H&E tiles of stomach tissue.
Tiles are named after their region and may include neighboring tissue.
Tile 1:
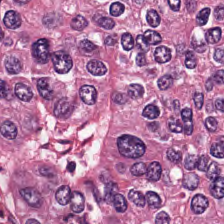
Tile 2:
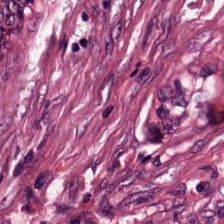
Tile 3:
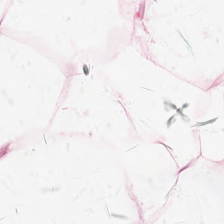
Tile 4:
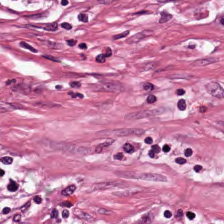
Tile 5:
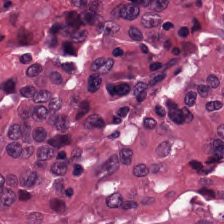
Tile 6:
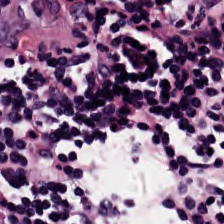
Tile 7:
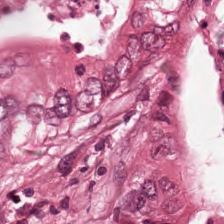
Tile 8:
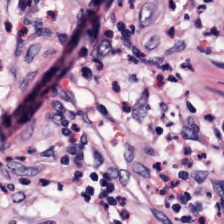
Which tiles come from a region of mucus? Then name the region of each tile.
None of them.
Tile 1: tumor epithelium.
Tile 2: stroma.
Tile 3: adipose tissue.
Tile 4: stroma.
Tile 5: tumor epithelium.
Tile 6: lymphocyte aggregate.
Tile 7: tumor epithelium.
Tile 8: stroma.